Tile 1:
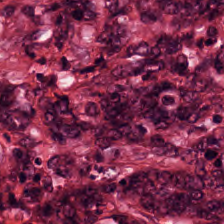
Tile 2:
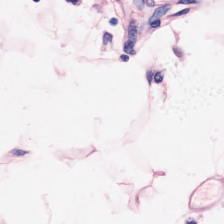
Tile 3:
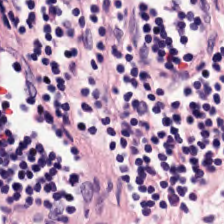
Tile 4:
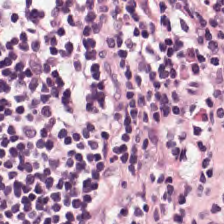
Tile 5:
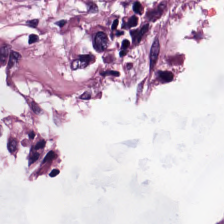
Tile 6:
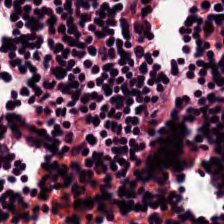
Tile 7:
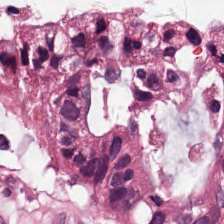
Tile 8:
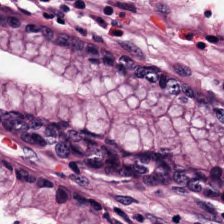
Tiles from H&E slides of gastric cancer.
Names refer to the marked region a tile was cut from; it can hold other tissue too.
Tile 1: tumor epithelium.
Tile 2: adipose tissue.
Tile 3: lymphocyte aggregate.
Tile 4: lymphocyte aggregate.
Tile 5: mucus.
Tile 6: lymphocyte aggregate.
Tile 7: tumor epithelium.
Tile 8: normal mucosa.